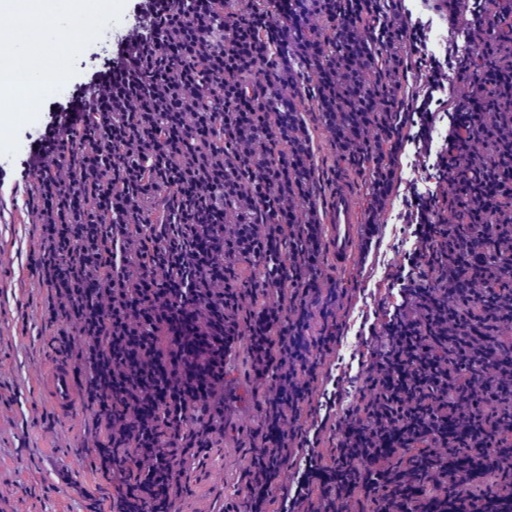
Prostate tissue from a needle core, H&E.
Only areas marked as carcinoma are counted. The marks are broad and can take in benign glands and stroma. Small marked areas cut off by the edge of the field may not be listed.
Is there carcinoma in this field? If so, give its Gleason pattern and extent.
Yes: adenocarcinoma, Gleason pattern 5.
Pattern 5 in about 80% of the tissue.